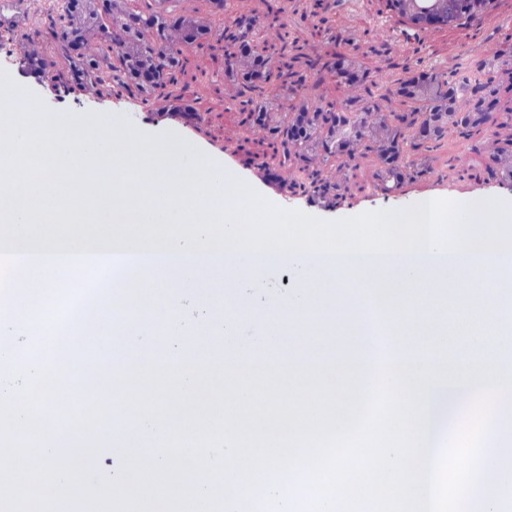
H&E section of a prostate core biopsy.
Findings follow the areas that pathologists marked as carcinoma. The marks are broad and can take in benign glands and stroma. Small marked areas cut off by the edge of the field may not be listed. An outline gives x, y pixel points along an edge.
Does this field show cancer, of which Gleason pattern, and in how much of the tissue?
Yes: adenocarcinoma, Gleason patterns 5 and 4.
Pattern 5 in about 60% and pattern 4 in under 5% of the tissue.
Pattern 5:
(0, 0) (2, 56) (41, 87) (137, 108) (143, 120) (206, 116) (200, 103) (167, 99) (165, 92) (188, 50) (222, 17) (215, 49) (238, 89) (259, 99) (244, 112) (245, 126) (305, 150) (312, 167) (308, 193) (328, 215) (365, 199) (365, 187) (380, 199) (414, 191) (438, 176) (442, 147) (473, 137) (489, 140) (487, 174) (511, 187) (511, 39) (447, 77) (431, 70) (397, 78) (370, 106) (365, 68) (349, 53) (327, 62) (326, 74) (338, 88) (334, 98) (306, 99) (312, 70) (286, 66) (280, 72) (275, 51) (253, 46) (261, 14) (231, 13) (245, 0)
Pattern 4:
(383, 0) (385, 4) (400, 20) (412, 26) (414, 29) (423, 31) (424, 33) (431, 33) (432, 31) (440, 31) (441, 29) (447, 29) (449, 26) (456, 26) (457, 24) (465, 24) (470, 20) (474, 20) (475, 18) (483, 16) (486, 12) (497, 6) (501, 0)